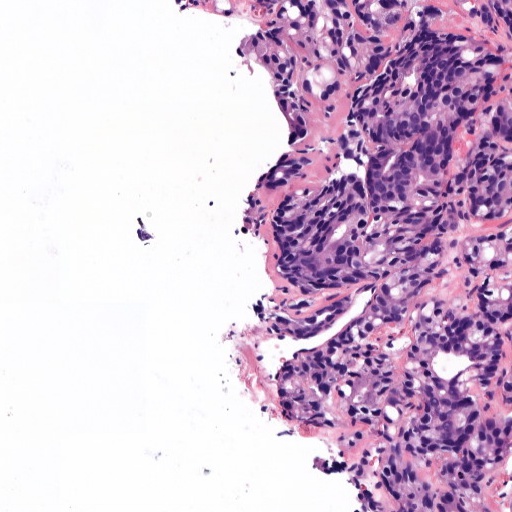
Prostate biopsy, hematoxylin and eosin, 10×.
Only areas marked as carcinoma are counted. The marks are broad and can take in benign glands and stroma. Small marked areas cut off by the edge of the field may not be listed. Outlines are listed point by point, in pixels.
Diagnosis: adenocarcinoma of the prostate
Gleason pattern 4: about 45% of the tissue
No cribriform glands.
Pattern 4:
431,0 414,4 384,68 353,89 342,155 363,177 344,173 295,190 270,223 273,271 295,292 322,296 384,281 365,316 282,373 277,409 301,426 386,405 393,369 381,328 444,268 483,277 511,268 511,151 478,140 511,85 501,66 497,73 456,37 463,31 432,27